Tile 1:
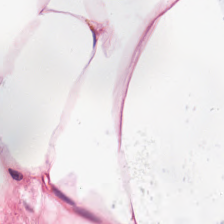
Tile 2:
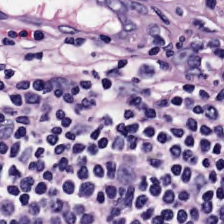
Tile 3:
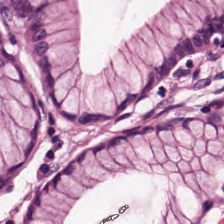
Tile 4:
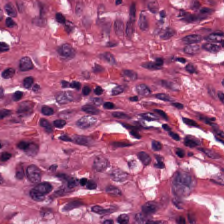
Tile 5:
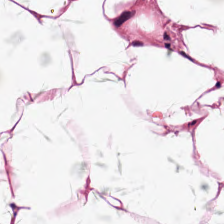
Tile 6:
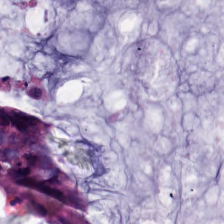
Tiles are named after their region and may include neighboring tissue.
Tiles from H&E slides of gastric cancer.
Tile 1: adipose tissue.
Tile 2: lymphocyte aggregate.
Tile 3: normal mucosa.
Tile 4: stroma.
Tile 5: adipose tissue.
Tile 6: mucus.